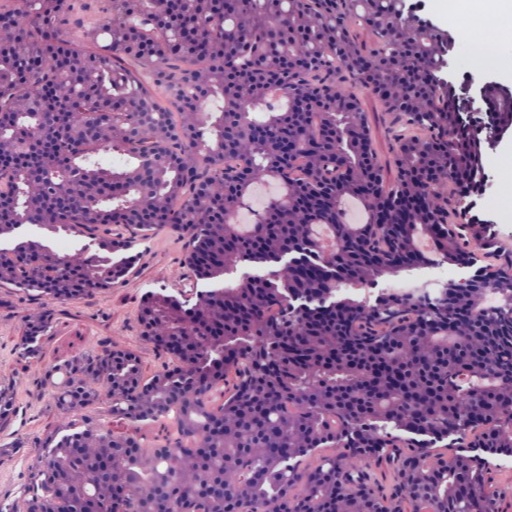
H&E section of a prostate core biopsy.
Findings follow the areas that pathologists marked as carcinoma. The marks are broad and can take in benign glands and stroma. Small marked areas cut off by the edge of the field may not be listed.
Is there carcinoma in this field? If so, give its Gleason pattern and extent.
Yes: adenocarcinoma of the prostate, Gleason pattern 4.
Pattern 4 in nearly all of the tissue.